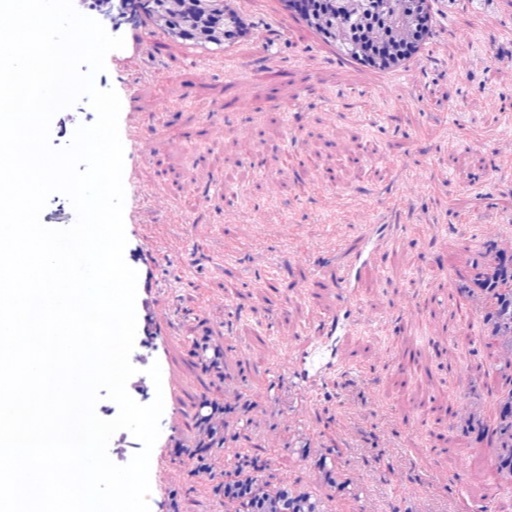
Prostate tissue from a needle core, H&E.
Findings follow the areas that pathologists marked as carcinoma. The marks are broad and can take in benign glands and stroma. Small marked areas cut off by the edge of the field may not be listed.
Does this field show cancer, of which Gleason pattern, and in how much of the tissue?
Yes: adenocarcinoma of the prostate, Gleason pattern 5.
Pattern 5 in under 5% of the tissue.